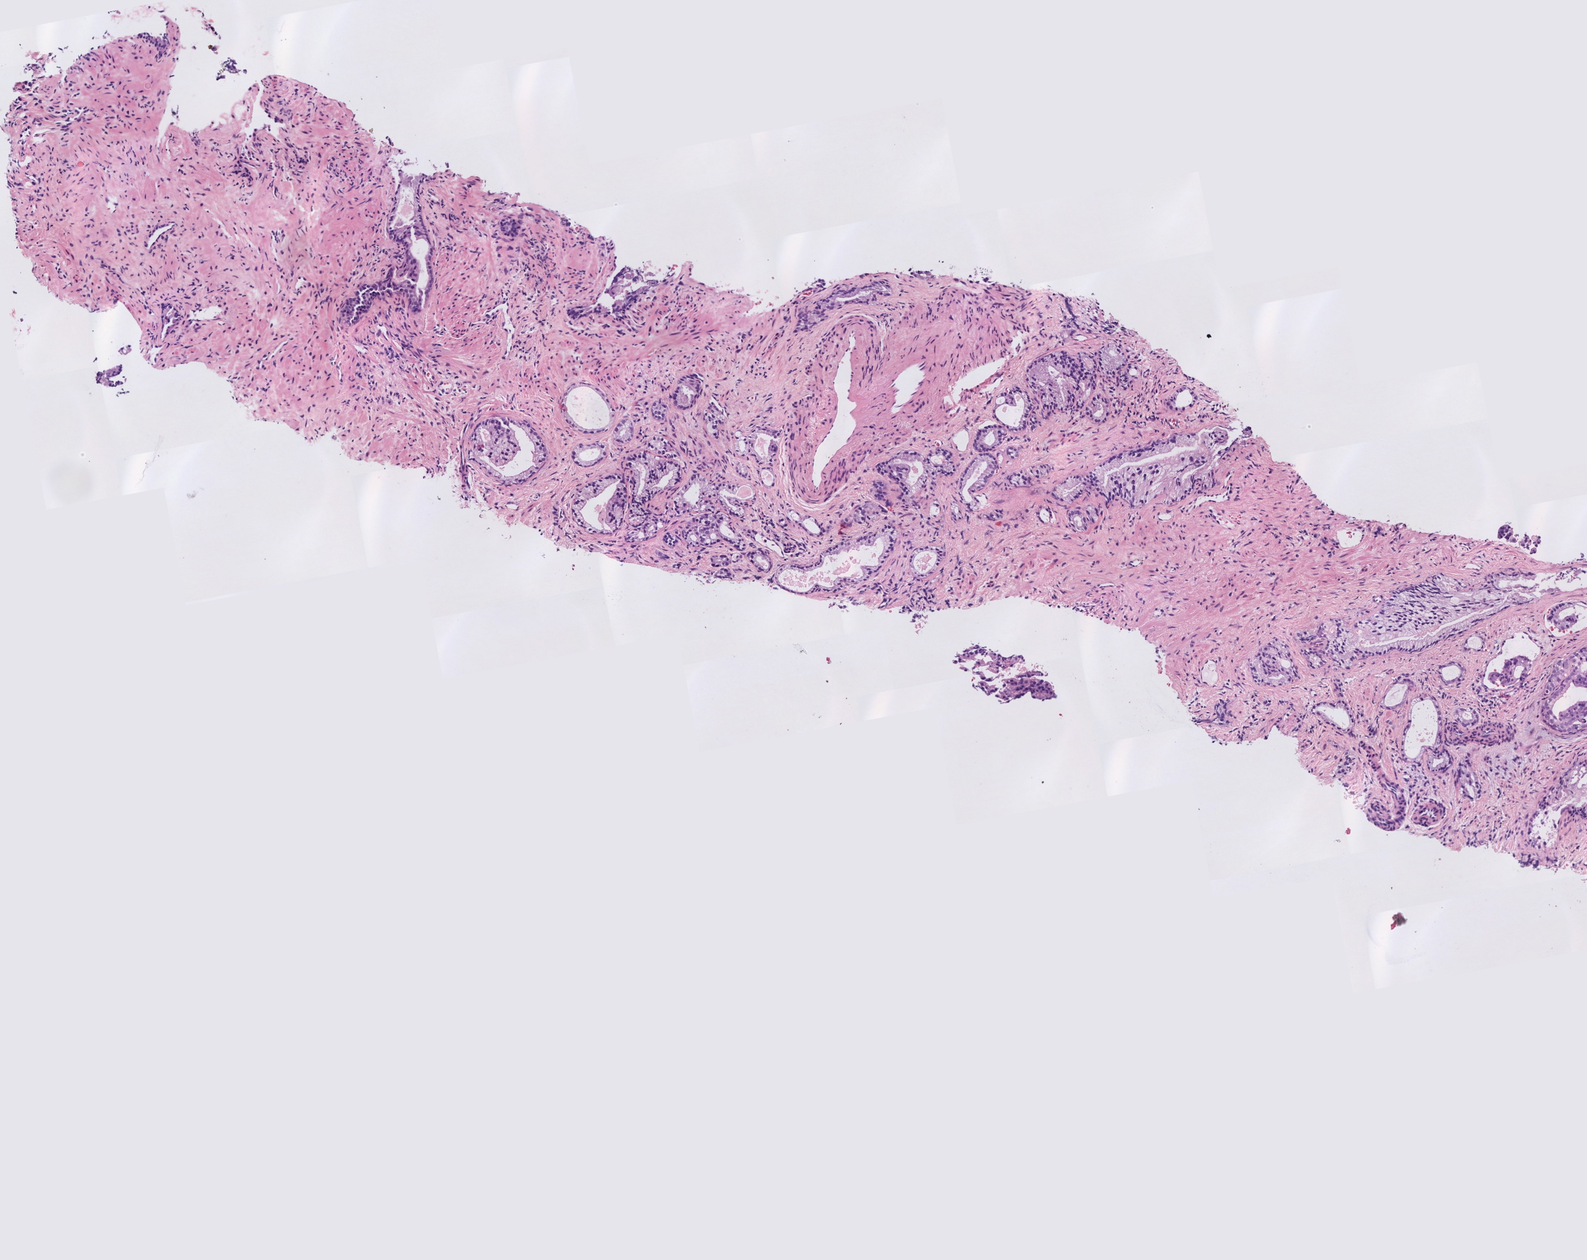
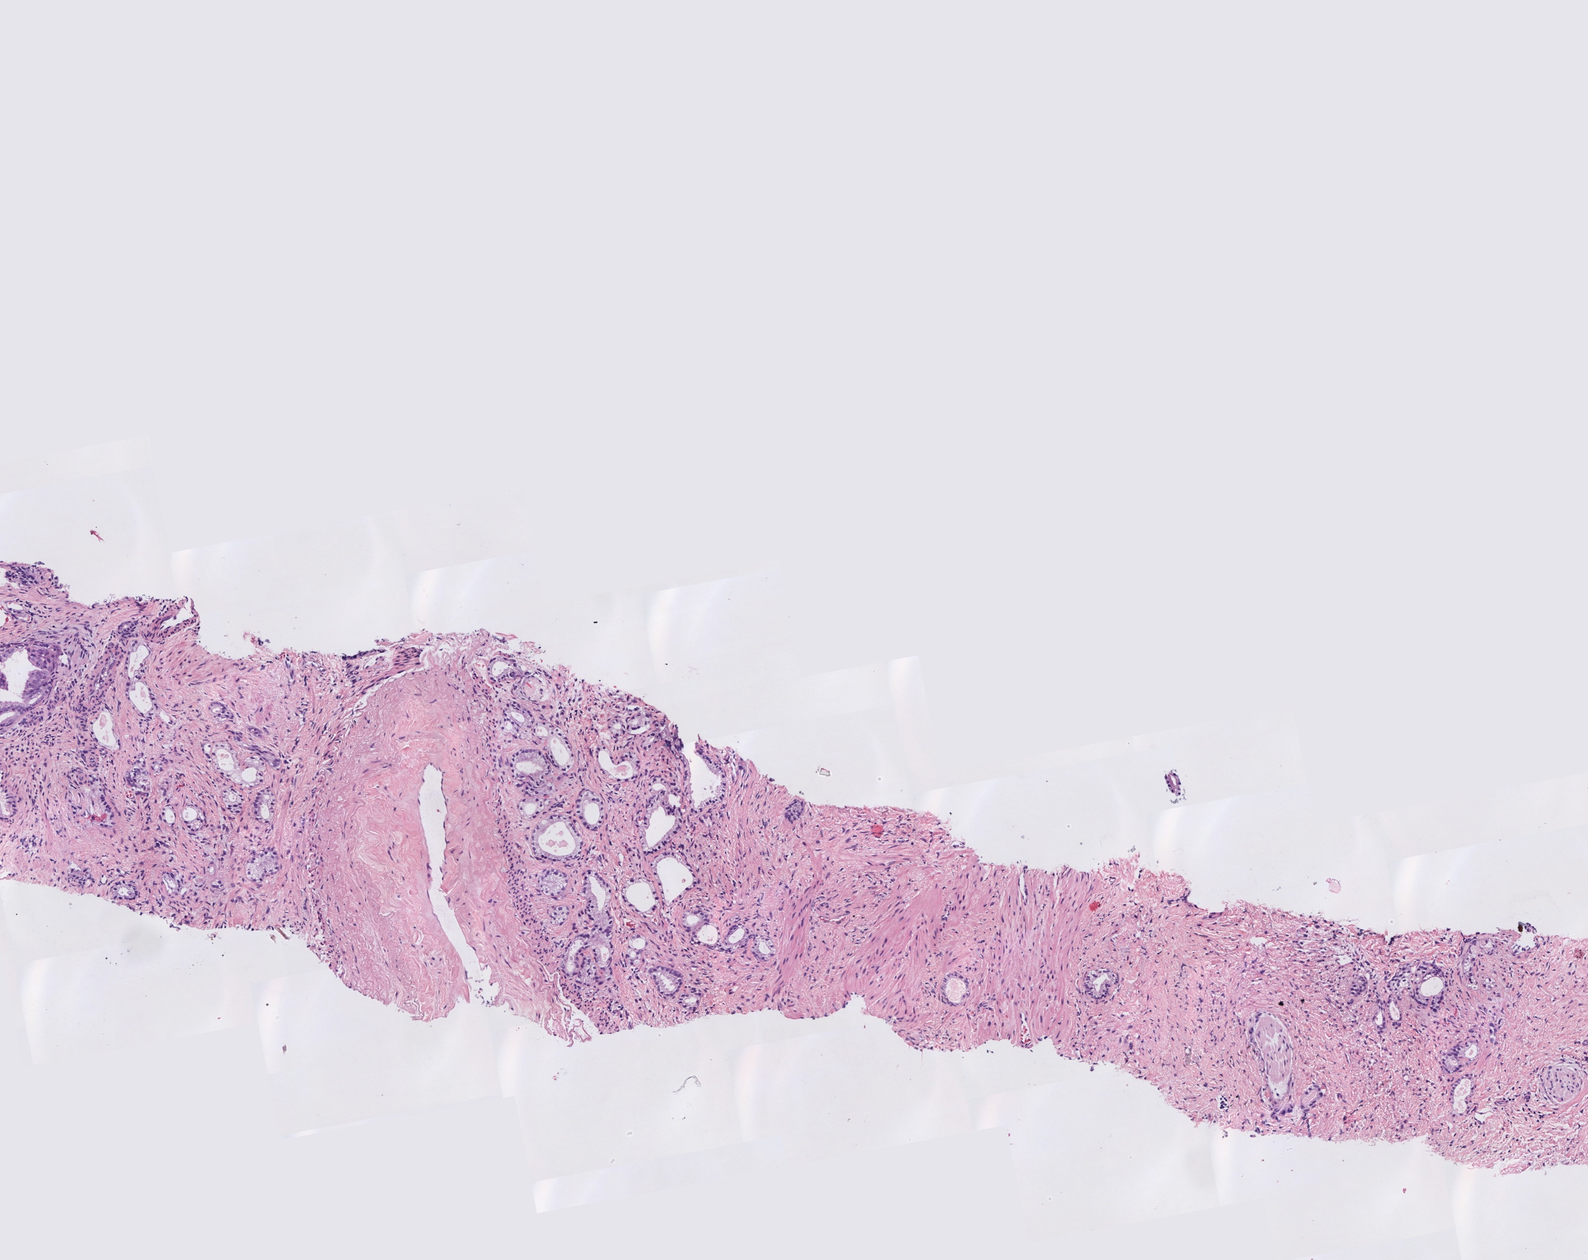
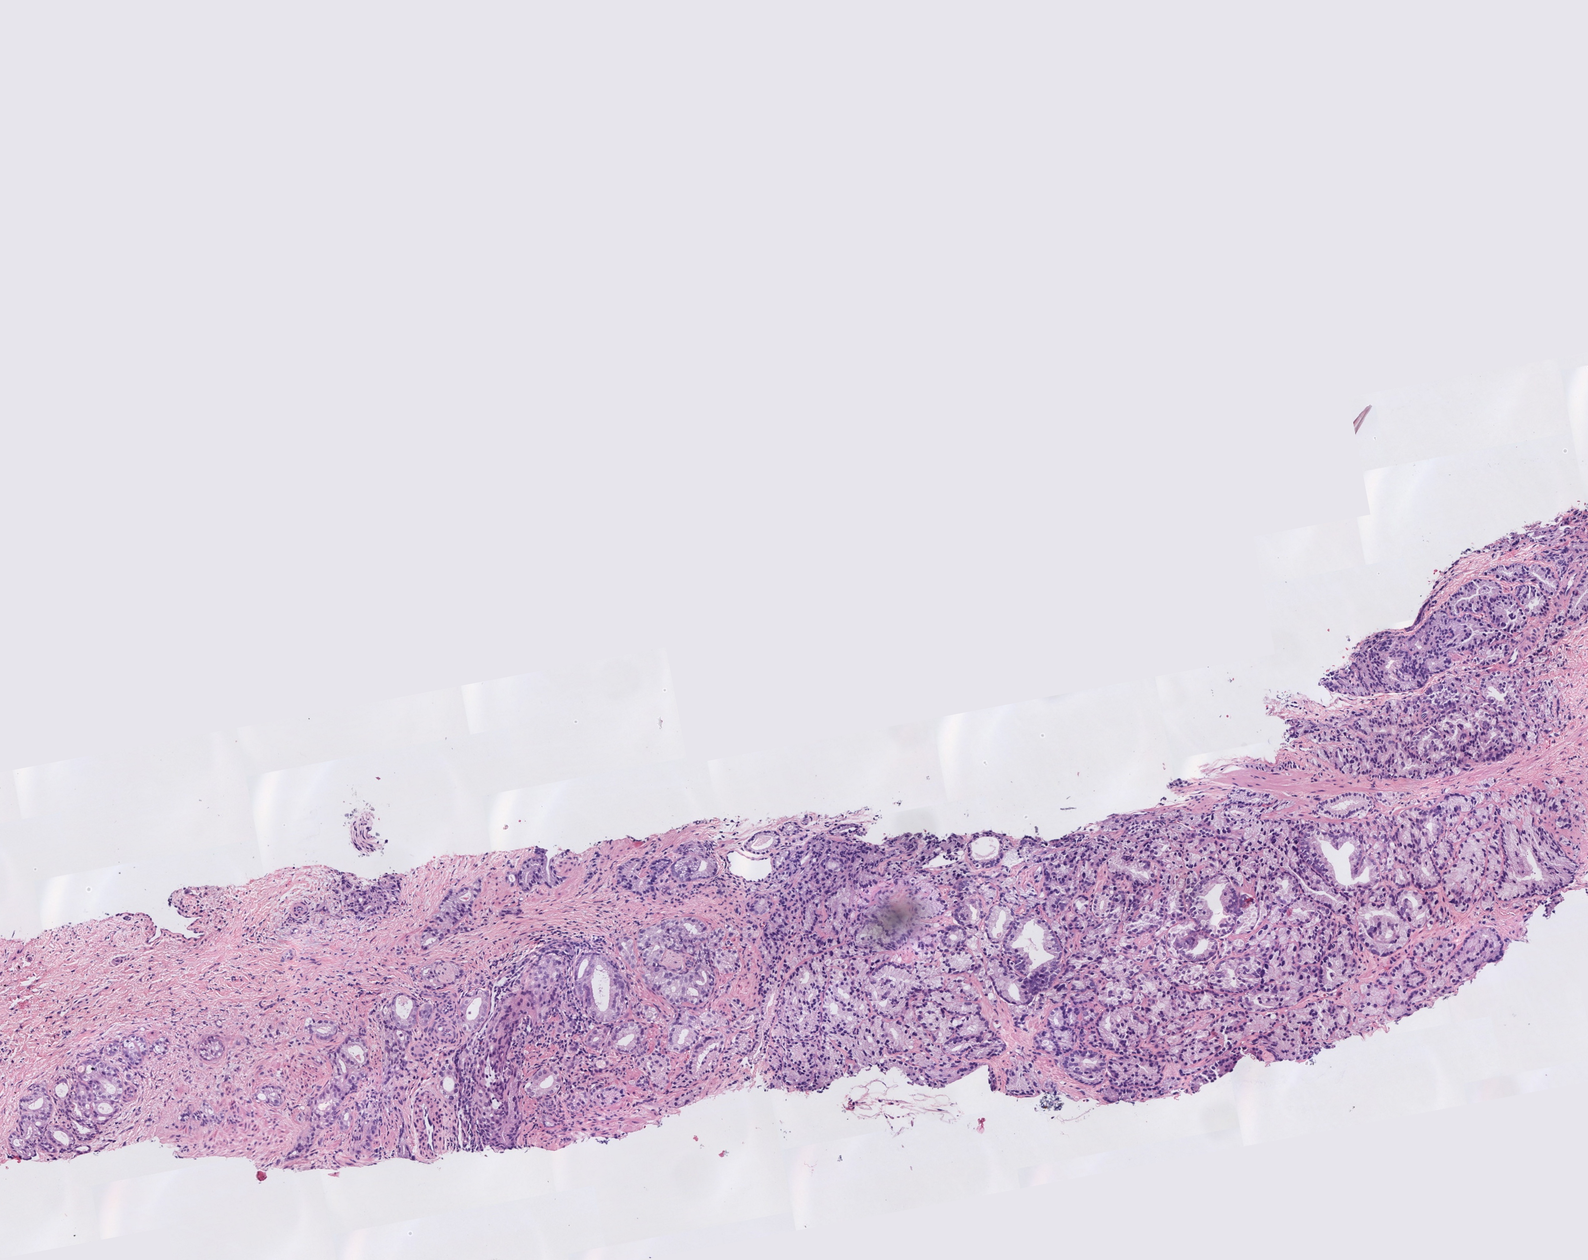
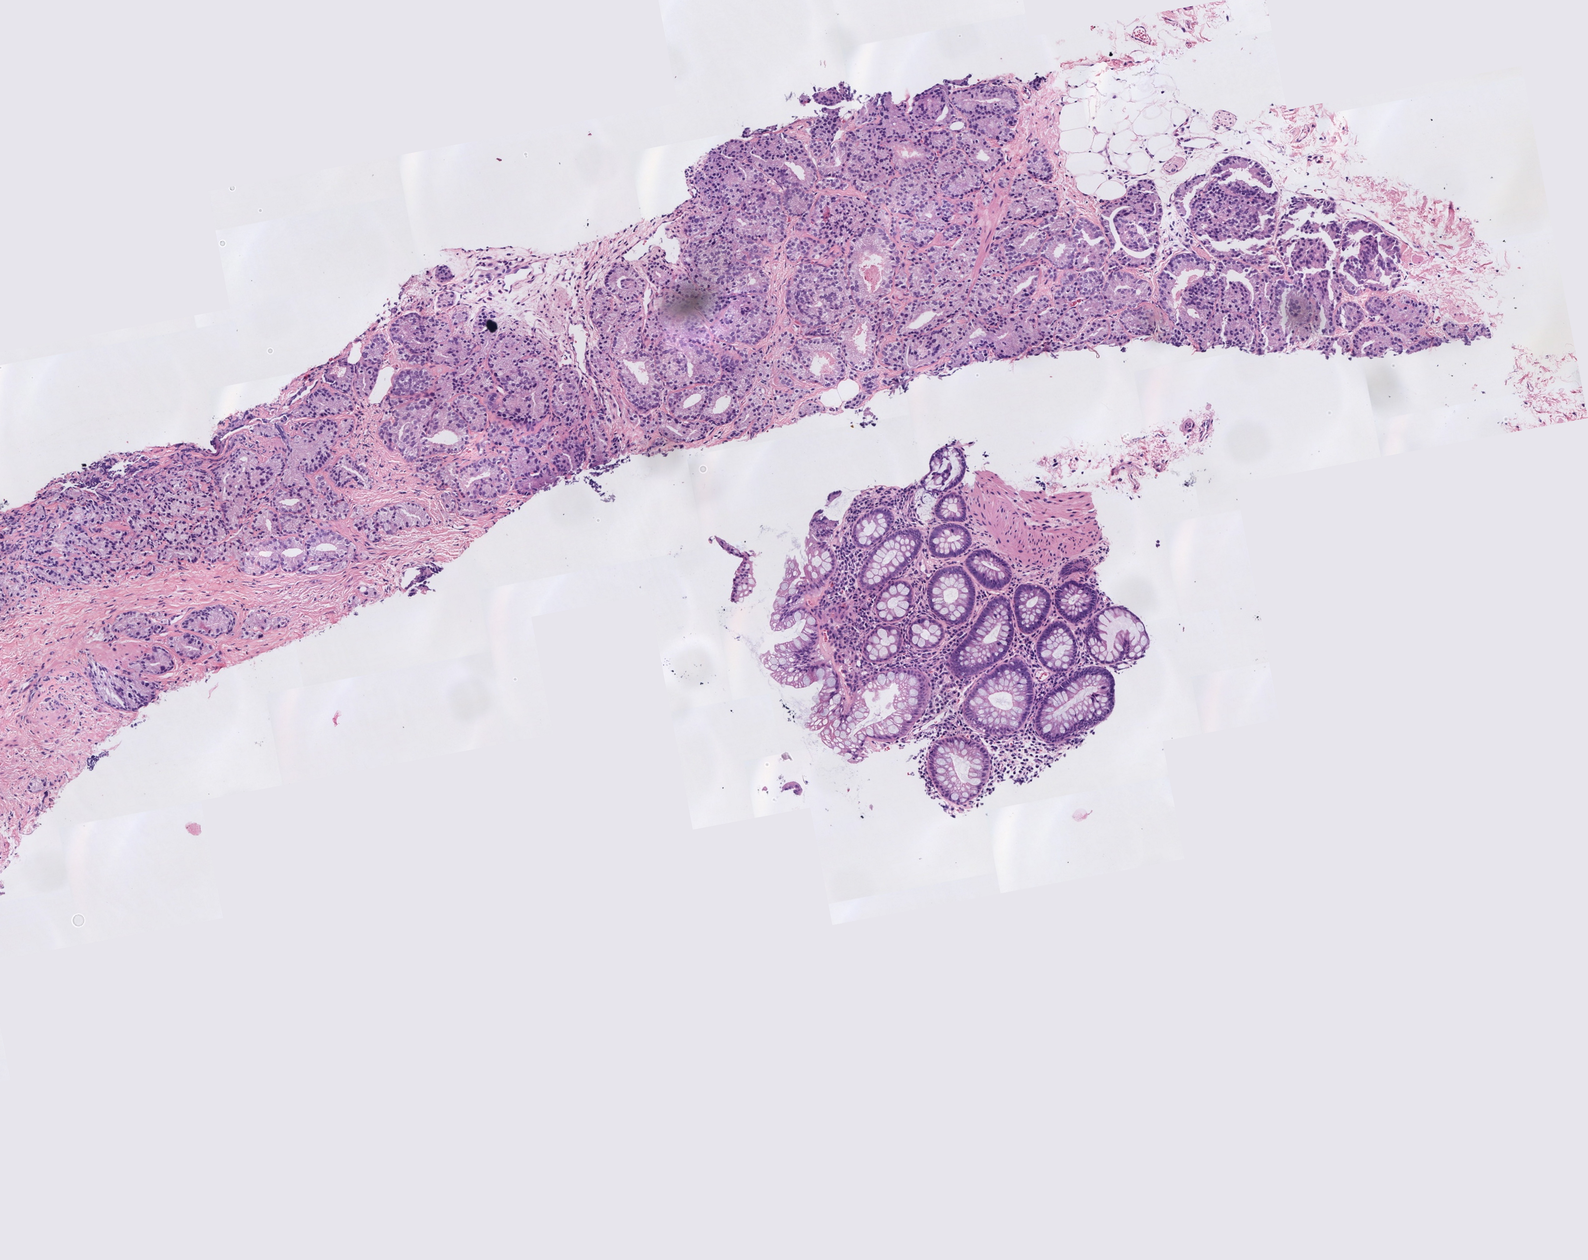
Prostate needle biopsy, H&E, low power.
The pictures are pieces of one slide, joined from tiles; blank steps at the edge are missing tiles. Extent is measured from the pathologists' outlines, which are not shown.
Adenocarcinoma, Gleason score 4+3=7, grade group 3.
Carcinoma involves about 40% of the tissue.
Pattern 4 makes up about 85% of the tumor.
Cribriform pattern 4 is present.